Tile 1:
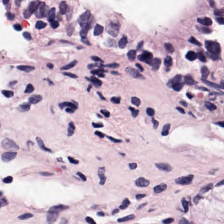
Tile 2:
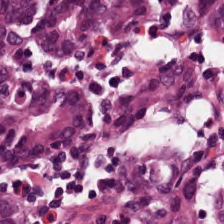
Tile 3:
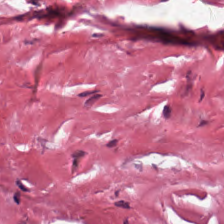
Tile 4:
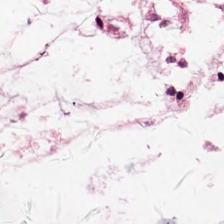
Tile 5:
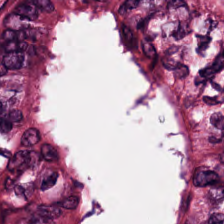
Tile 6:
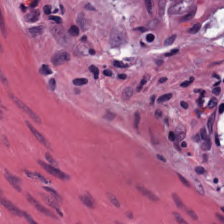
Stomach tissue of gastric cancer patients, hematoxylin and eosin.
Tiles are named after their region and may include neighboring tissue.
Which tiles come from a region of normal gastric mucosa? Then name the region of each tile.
None of them.
Tile 1: stroma.
Tile 2: tumor epithelium.
Tile 3: stroma.
Tile 4: mucin.
Tile 5: tumor epithelium.
Tile 6: smooth muscle.